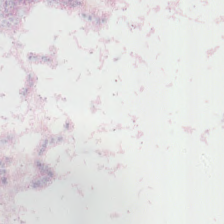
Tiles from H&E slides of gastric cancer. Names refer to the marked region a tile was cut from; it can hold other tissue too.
Mucus.